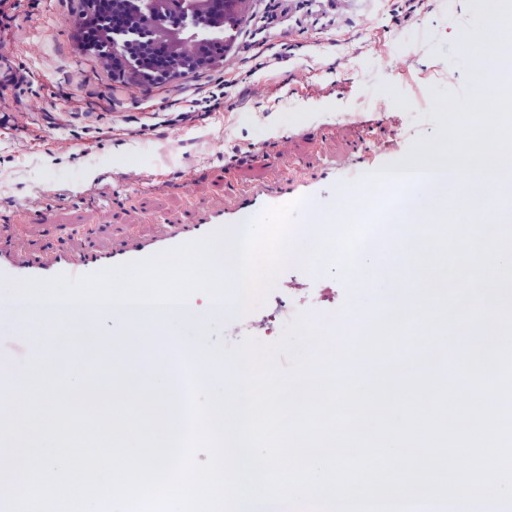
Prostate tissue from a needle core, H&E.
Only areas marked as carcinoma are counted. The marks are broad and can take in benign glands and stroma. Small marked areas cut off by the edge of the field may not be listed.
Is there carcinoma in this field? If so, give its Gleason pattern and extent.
Yes: adenocarcinoma, Gleason pattern 4.
Pattern 4 in about 15% of the tissue.